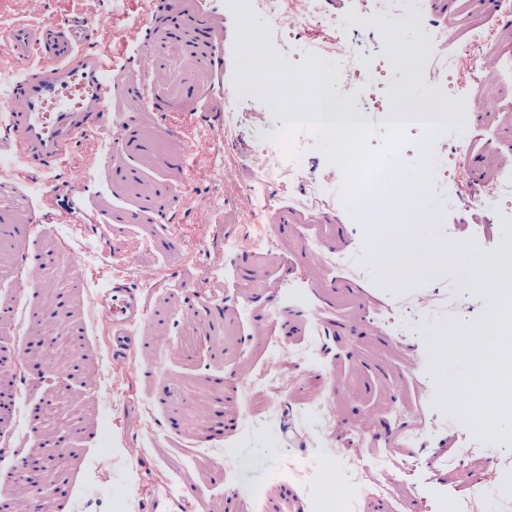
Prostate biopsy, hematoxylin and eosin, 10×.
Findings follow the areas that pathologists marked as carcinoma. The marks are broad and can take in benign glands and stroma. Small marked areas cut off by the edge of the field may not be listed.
No carcinoma. Benign prostate.